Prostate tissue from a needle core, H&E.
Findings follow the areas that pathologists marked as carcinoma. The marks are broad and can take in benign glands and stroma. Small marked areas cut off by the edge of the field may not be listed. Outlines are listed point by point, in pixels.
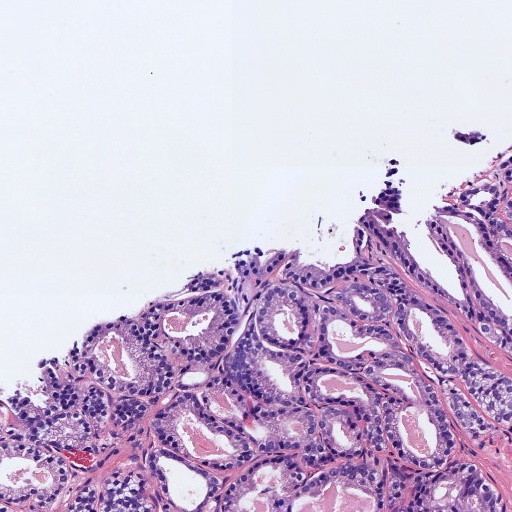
Prostatic adenocarcinoma, Gleason pattern 3 in nearly all of the tissue.
Pattern 3:
(511, 142) (413, 224) (453, 284) (399, 227) (392, 155) (335, 259) (240, 247) (0, 384) (0, 511) (511, 511)